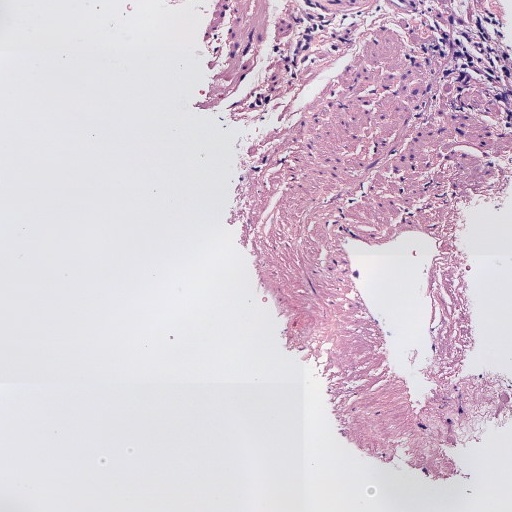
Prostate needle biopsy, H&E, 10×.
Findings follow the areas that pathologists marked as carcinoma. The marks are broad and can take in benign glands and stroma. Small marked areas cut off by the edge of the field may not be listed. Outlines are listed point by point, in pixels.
Benign prostatic tissue; no carcinoma.